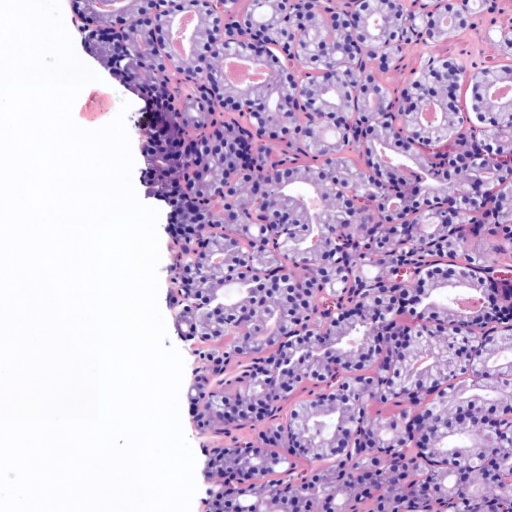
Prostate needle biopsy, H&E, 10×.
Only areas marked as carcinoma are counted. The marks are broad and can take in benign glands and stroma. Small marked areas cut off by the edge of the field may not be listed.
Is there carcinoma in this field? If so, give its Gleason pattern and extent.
Yes: prostatic adenocarcinoma, Gleason pattern 4.
Pattern 4 in nearly all of the tissue.